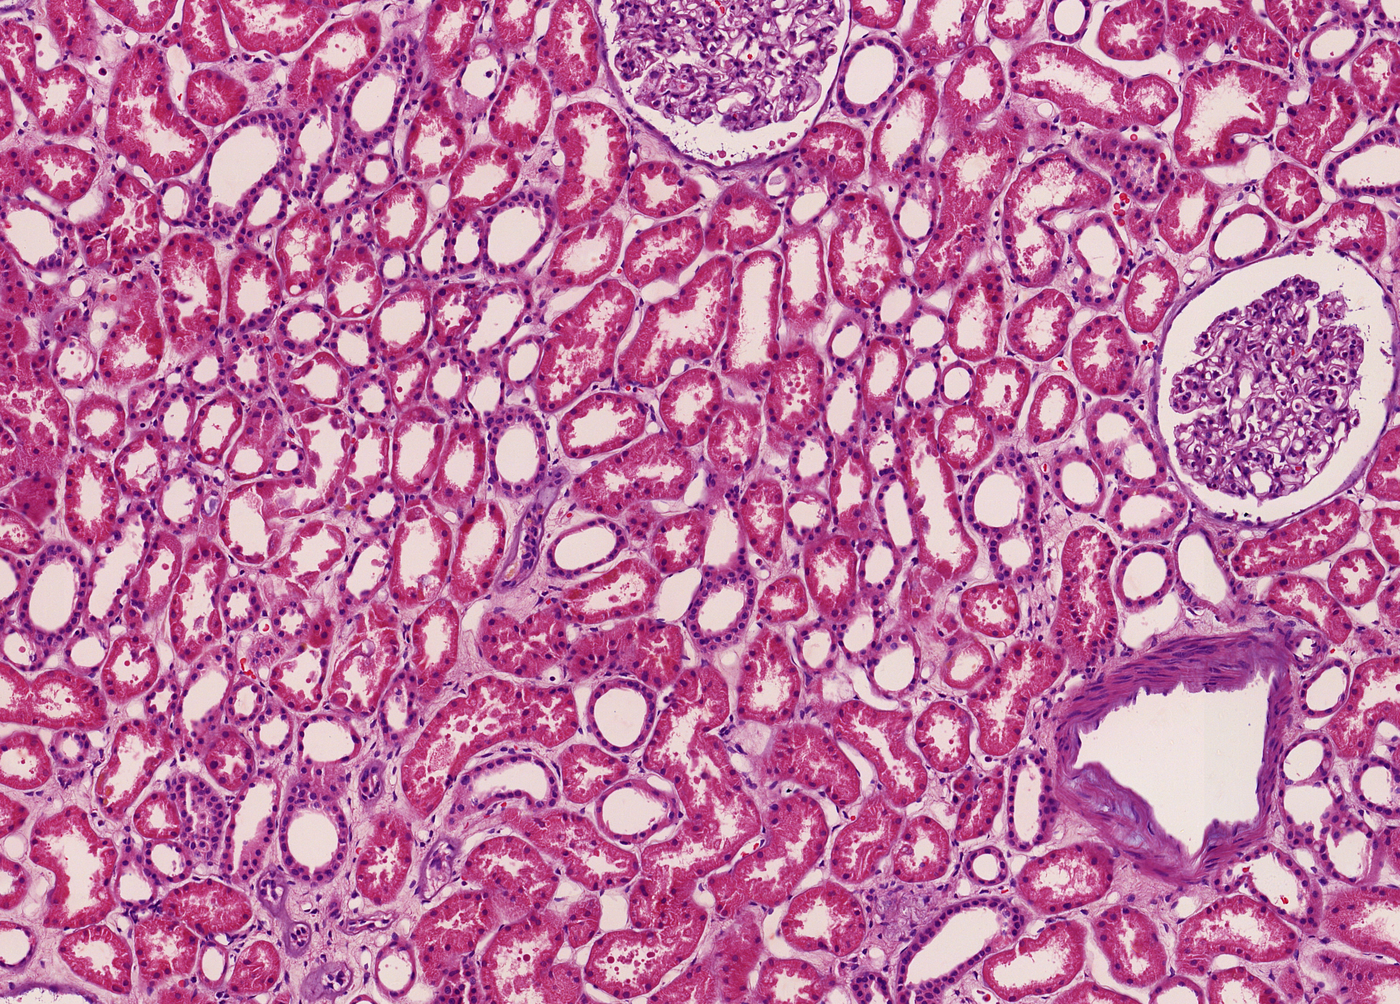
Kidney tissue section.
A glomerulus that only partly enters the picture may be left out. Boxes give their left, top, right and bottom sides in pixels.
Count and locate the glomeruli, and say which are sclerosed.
2 glomeruli, none sclerosed.
Normal:
- left=584, top=0, right=853, bottom=178 (cut by the edge)
- left=1151, top=231, right=1399, bottom=527 (cut by the edge)